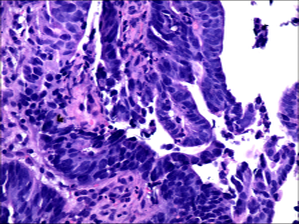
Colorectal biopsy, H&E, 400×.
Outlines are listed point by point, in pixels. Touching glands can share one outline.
Tumor epithelium:
0,164 0,223 8,223 9,207 14,210 14,223 57,223 65,215 61,196 53,187 37,179 25,164 18,160
49,0 50,18 41,47 31,58 33,66 25,70 24,91 11,105 26,106 31,123 43,122 39,148 53,150 48,159 63,173 65,182 78,186 95,184 98,178 112,177 119,170 137,169 150,188 152,203 159,206 149,220 141,223 231,223 234,190 230,188 225,193 211,183 203,183 191,168 195,163 201,165 214,160 222,153 224,145 212,135 208,121 198,112 186,86 174,81 193,83 191,61 197,61 203,68 201,91 211,112 224,112 230,131 234,134 246,132 257,110 261,117 258,124 263,124 268,131 262,100 257,97 254,105 249,104 242,111 225,86 219,60 223,35 220,1 174,0 179,12 175,13 169,0 153,0 147,41 159,54 158,65 143,82 130,79 127,95 123,87 118,92 113,88 120,79 116,49 121,42 116,32 123,0 103,0 99,28 104,63 98,65 96,77 99,88 111,97 113,108 108,116 116,121 127,120 143,136 151,135 155,124 152,120 148,128 140,127 146,110 136,99 138,96 146,105 152,101 155,88 158,121 175,143 182,146 209,144 195,154 171,152 161,156 137,138 126,137 122,130 113,128 99,135 57,126 66,116 66,102 56,89 52,101 47,101 45,96 52,83 65,76 72,65 70,59 85,29 91,0
94,29 91,31 88,41 83,44 83,47 86,51 86,54 84,56 84,70 85,71 88,70 88,67 94,60 95,56 95,45 93,43 93,36 95,32
293,143 287,143 278,150 274,147 277,139 275,136 270,137 265,143 266,154 271,160 279,162 279,167 275,172 267,167 262,155 260,163 253,171 245,162 237,167 236,174 231,177 239,196 235,212 241,213 246,208 250,212 243,223 271,223 277,190 294,162
255,18 254,31 256,42 254,47 262,47 266,42 266,25 261,24 259,19
298,82 283,92 281,101 282,124 294,141 298,141
Impression: colorectal adenocarcinoma.